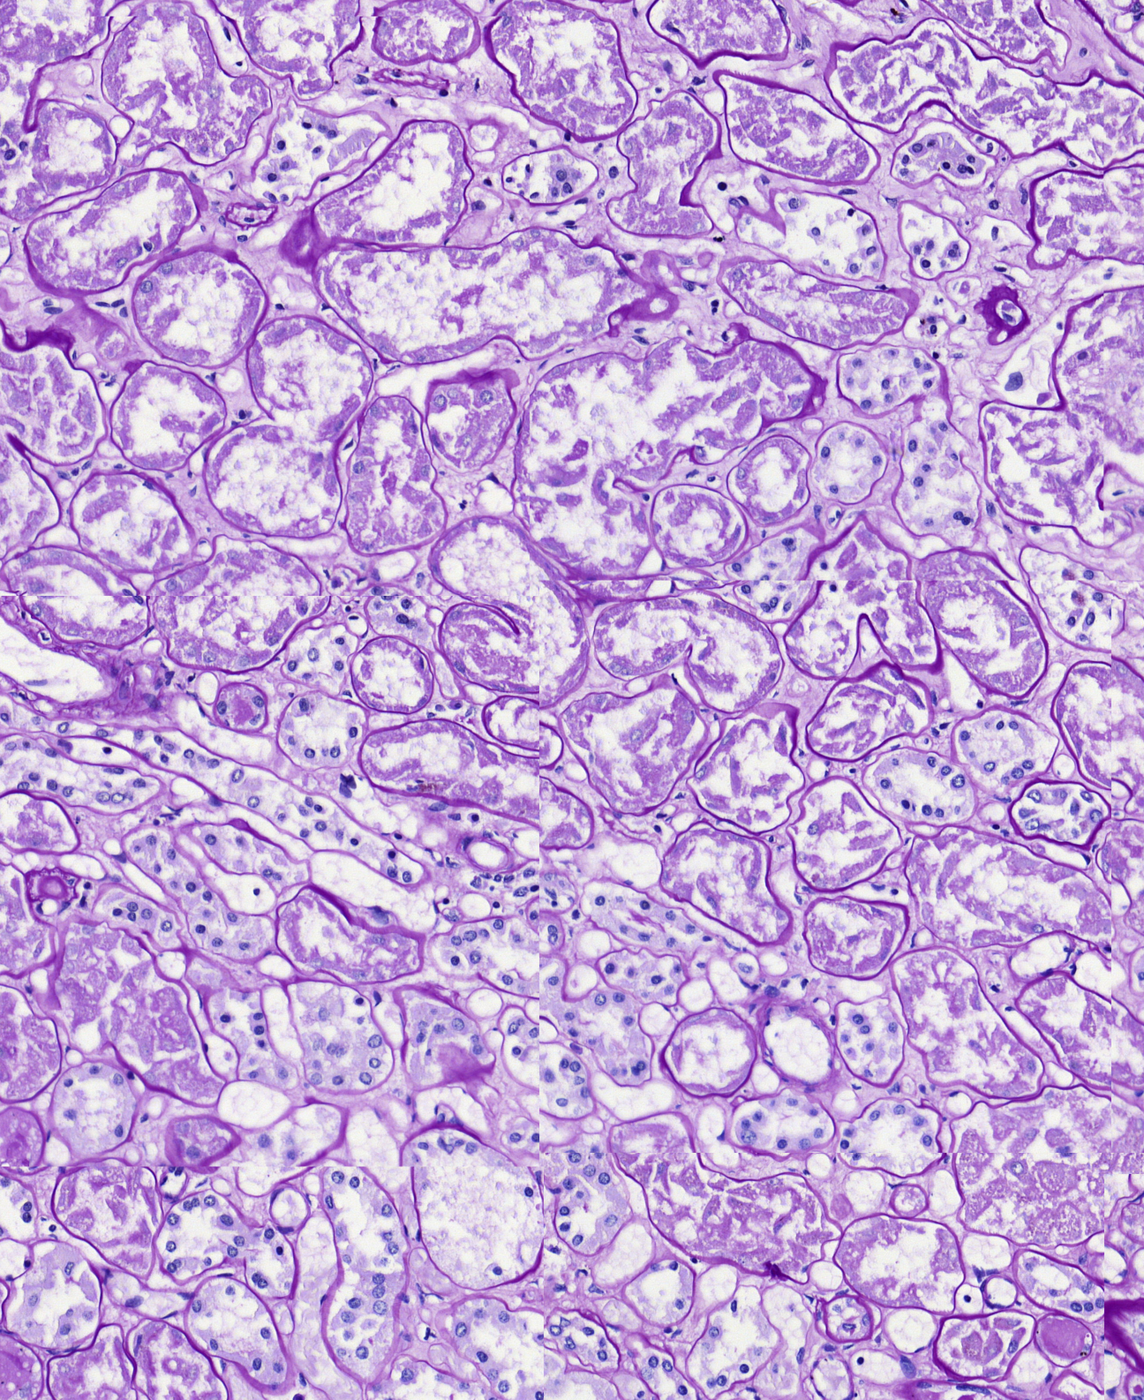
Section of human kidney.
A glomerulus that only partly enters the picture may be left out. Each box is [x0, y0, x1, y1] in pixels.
No glomeruli in this field.